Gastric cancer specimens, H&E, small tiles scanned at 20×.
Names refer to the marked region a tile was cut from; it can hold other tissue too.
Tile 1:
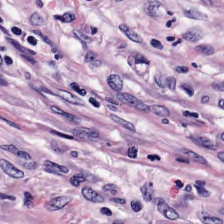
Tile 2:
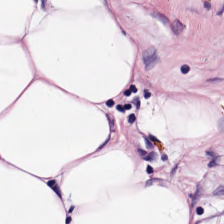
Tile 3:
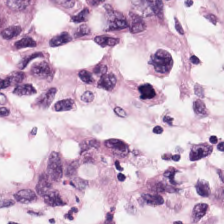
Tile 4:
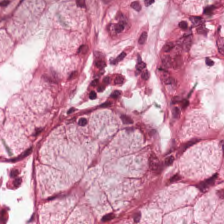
Tile 1: stroma.
Tile 2: adipose tissue.
Tile 3: tumor epithelium.
Tile 4: normal gastric mucosa.